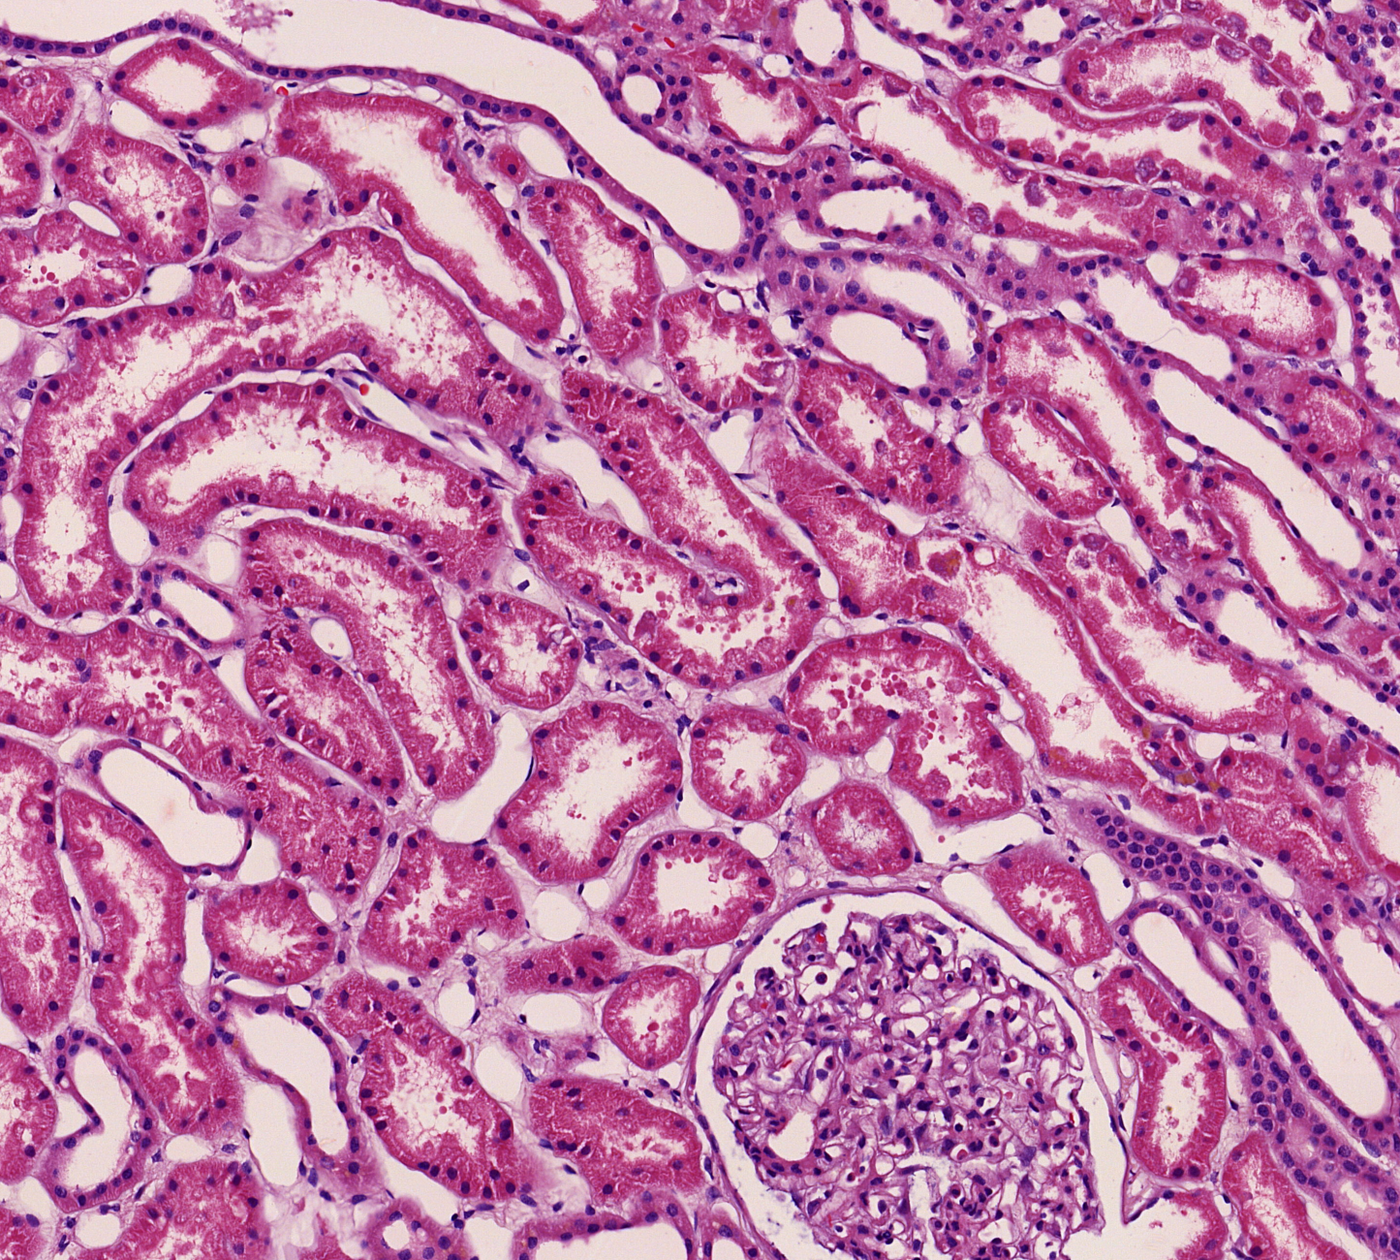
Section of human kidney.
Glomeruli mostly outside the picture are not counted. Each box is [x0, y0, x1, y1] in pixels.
One normal glomerulus.
Normal:
- [685, 894, 1175, 1259] (cut by the edge)